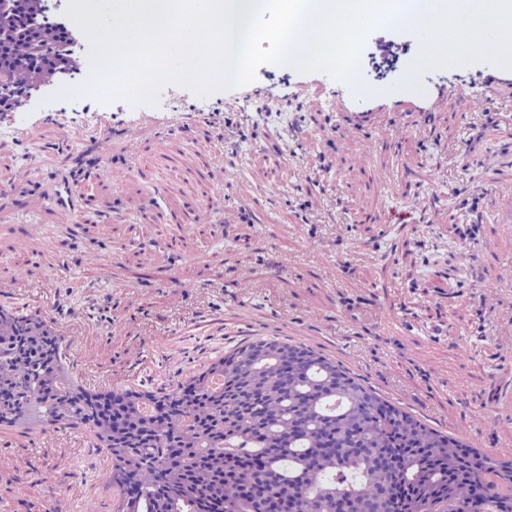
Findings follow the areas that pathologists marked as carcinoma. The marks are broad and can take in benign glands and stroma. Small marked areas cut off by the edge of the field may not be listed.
H&E section of a prostate core biopsy.
Adenocarcinoma, Gleason pattern 4 in about 35% of the tissue.
Cribriform glands are present.